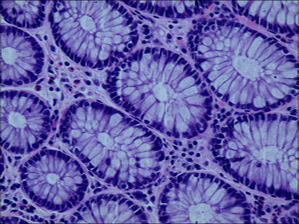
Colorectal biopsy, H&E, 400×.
The tissue shows benign colorectal glands without dysplasia.